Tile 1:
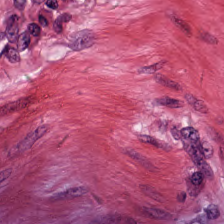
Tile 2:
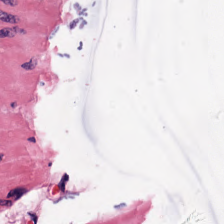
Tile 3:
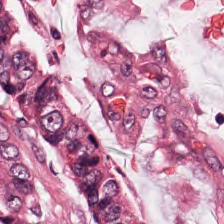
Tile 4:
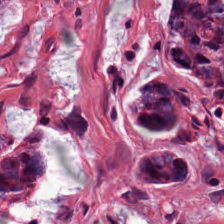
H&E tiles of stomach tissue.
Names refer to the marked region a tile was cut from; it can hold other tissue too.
Tile 1: smooth muscle.
Tile 2: mucin.
Tile 3: tumor epithelium.
Tile 4: tumor epithelium.